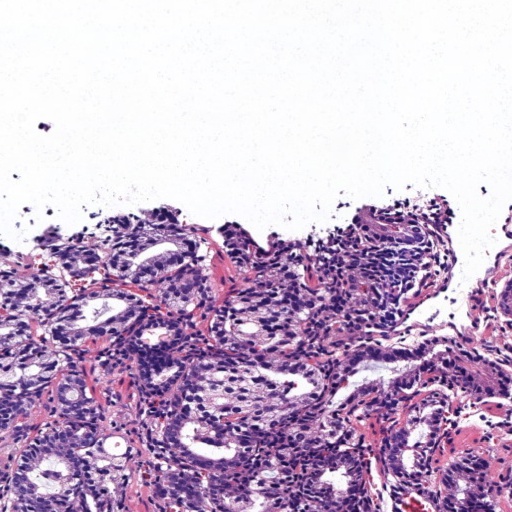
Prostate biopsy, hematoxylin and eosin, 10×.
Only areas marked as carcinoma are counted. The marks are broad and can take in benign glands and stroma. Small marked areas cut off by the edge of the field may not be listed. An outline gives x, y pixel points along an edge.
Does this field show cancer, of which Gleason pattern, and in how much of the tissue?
Yes: adenocarcinoma of the prostate, Gleason pattern 4.
Pattern 4 in about 45% of the tissue.
Cribriform pattern: absent.
Pattern 4:
186,222 116,216 43,244 17,275 0,269 0,433 31,412 72,446 97,439 101,410 87,351 149,311 183,314 207,300
304,264 240,281 206,311 203,345 178,377 160,440 164,466 151,493 164,511 382,511 363,455 312,445 327,380 304,358 320,307